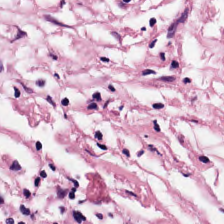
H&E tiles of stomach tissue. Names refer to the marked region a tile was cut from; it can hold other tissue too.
Stroma.
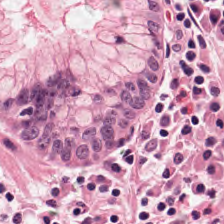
Normal gastric mucosa.
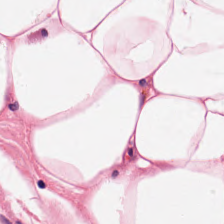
Adipose tissue.
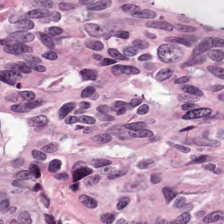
Tumor epithelium.